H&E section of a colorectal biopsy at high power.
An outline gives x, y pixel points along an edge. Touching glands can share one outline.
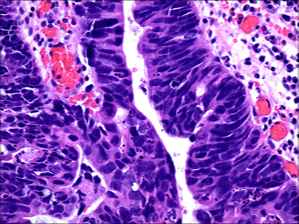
Diagnosis: colorectal adenocarcinoma.
Tumor epithelium:
0,0 0,144 7,150 0,152 0,223 84,211 100,193 93,167 109,190 85,221 180,223 171,157 132,103 122,0 75,0 83,56 104,93 98,111 104,128 88,109 49,97 21,40 19,15 11,0
135,0 134,19 150,27 138,40 148,99 166,132 191,141 186,184 198,223 298,223 298,184 283,158 258,143 242,84 201,45 193,0